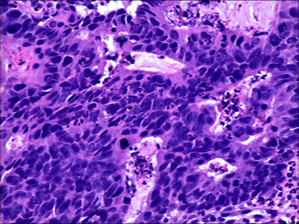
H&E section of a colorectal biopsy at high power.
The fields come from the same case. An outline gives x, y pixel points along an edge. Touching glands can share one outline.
Tumor epithelium in the picture above:
(0, 0) (0, 34) (22, 37) (45, 64) (44, 85) (0, 99) (0, 138) (58, 137) (0, 166) (0, 223) (123, 223) (135, 191) (128, 149) (150, 135) (163, 142) (160, 175) (133, 223) (277, 191) (298, 146) (298, 0) (280, 0) (277, 35) (206, 20) (176, 29) (165, 15) (177, 0) (141, 0) (134, 17) (55, 0) (68, 24); excluding (272, 75) (270, 80) (259, 89) (252, 90) (245, 108) (221, 131) (215, 132) (212, 126) (216, 116) (216, 105) (203, 103) (208, 99) (225, 95) (248, 76) (263, 70); excluding (130, 53) (135, 50) (154, 53) (159, 58) (169, 56) (184, 64) (182, 71) (189, 76) (188, 86) (174, 88) (169, 79) (163, 79) (153, 71) (128, 69) (126, 66) (133, 63); excluding (116, 33) (117, 34) (115, 36) (114, 40) (120, 44) (122, 49) (122, 56) (120, 59) (120, 62) (114, 67) (112, 67) (110, 65) (109, 66) (109, 75) (104, 79) (103, 84) (99, 87) (96, 84) (103, 75) (103, 69) (105, 63) (110, 59) (116, 58) (115, 54) (112, 56) (108, 54) (105, 44) (100, 39) (100, 36) (103, 34)
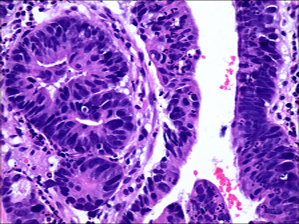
Tumor epithelium in the picture above:
(7, 176) (0, 188) (0, 198) (11, 223) (43, 223) (41, 215) (44, 205) (34, 196) (35, 184) (29, 177) (21, 174)
(22, 33) (6, 70) (15, 112) (59, 151) (117, 154) (131, 140) (127, 97) (114, 89) (127, 66) (109, 34) (78, 16)
(43, 183) (45, 191) (51, 186) (58, 186) (67, 197) (67, 203) (75, 208) (94, 210) (103, 204) (108, 205) (108, 199) (121, 180) (121, 167) (105, 159) (65, 157) (59, 161) (55, 177)
(184, 0) (136, 0) (131, 9) (130, 21) (140, 31) (156, 68) (174, 127) (163, 124) (166, 155) (121, 223) (142, 223) (144, 214) (174, 187) (197, 133) (200, 95) (194, 74) (199, 57) (198, 30)
(183, 212) (177, 203) (171, 203) (164, 208) (156, 219) (151, 220) (149, 223) (184, 223)
(196, 181) (187, 205) (190, 223) (231, 223) (227, 206) (216, 186) (207, 180)
(232, 0) (239, 58) (232, 144) (246, 198) (265, 199) (256, 208) (258, 217) (249, 223) (298, 223) (298, 147) (266, 115) (277, 93) (276, 68) (282, 62) (275, 14) (278, 3)
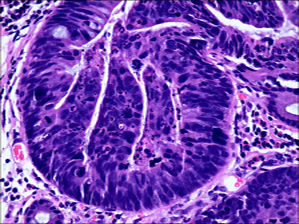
Tumor epithelium in the picture above:
(16, 89) (29, 154) (60, 193) (118, 213) (141, 205) (153, 209) (199, 188) (228, 155) (224, 145) (233, 87) (203, 51) (219, 47) (252, 63) (255, 69) (243, 63) (237, 67) (240, 78) (266, 95) (270, 115) (298, 128) (298, 115) (285, 109) (298, 103) (298, 88) (276, 79) (298, 81) (298, 39) (254, 40) (224, 25) (206, 6) (256, 27) (278, 28) (283, 16) (275, 0) (135, 0) (126, 28) (119, 20) (114, 25) (107, 88) (84, 164) (82, 145) (99, 94) (107, 32) (84, 54) (70, 89) (70, 71) (80, 60) (81, 46) (99, 33) (121, 0) (61, 0) (37, 33)
(24, 214) (24, 223) (63, 223) (62, 213) (48, 200) (33, 201) (26, 208)
(298, 167) (253, 172) (196, 223) (298, 223)
(282, 0) (287, 19) (298, 26) (298, 5) (295, 3) (295, 0)
The findings are those of colorectal adenocarcinoma.